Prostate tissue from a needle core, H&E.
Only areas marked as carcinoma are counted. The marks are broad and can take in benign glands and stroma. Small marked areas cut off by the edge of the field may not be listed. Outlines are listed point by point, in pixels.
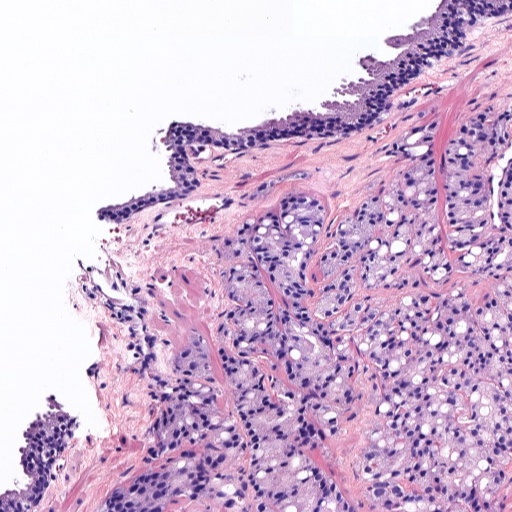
Diagnosis: adenocarcinoma of the prostate
Gleason pattern 4: about 65% of the tissue
Cribriform pattern: absent.
Pattern 4:
511,102 408,127 354,201 352,423 346,231 289,194 201,242 206,327 156,338 145,452 84,511 511,511